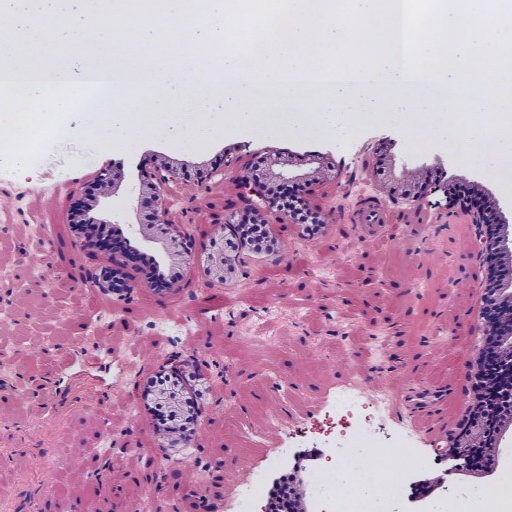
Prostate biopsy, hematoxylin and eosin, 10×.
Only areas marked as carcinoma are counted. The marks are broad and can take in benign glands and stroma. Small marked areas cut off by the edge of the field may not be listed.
Benign prostatic tissue; no carcinoma.